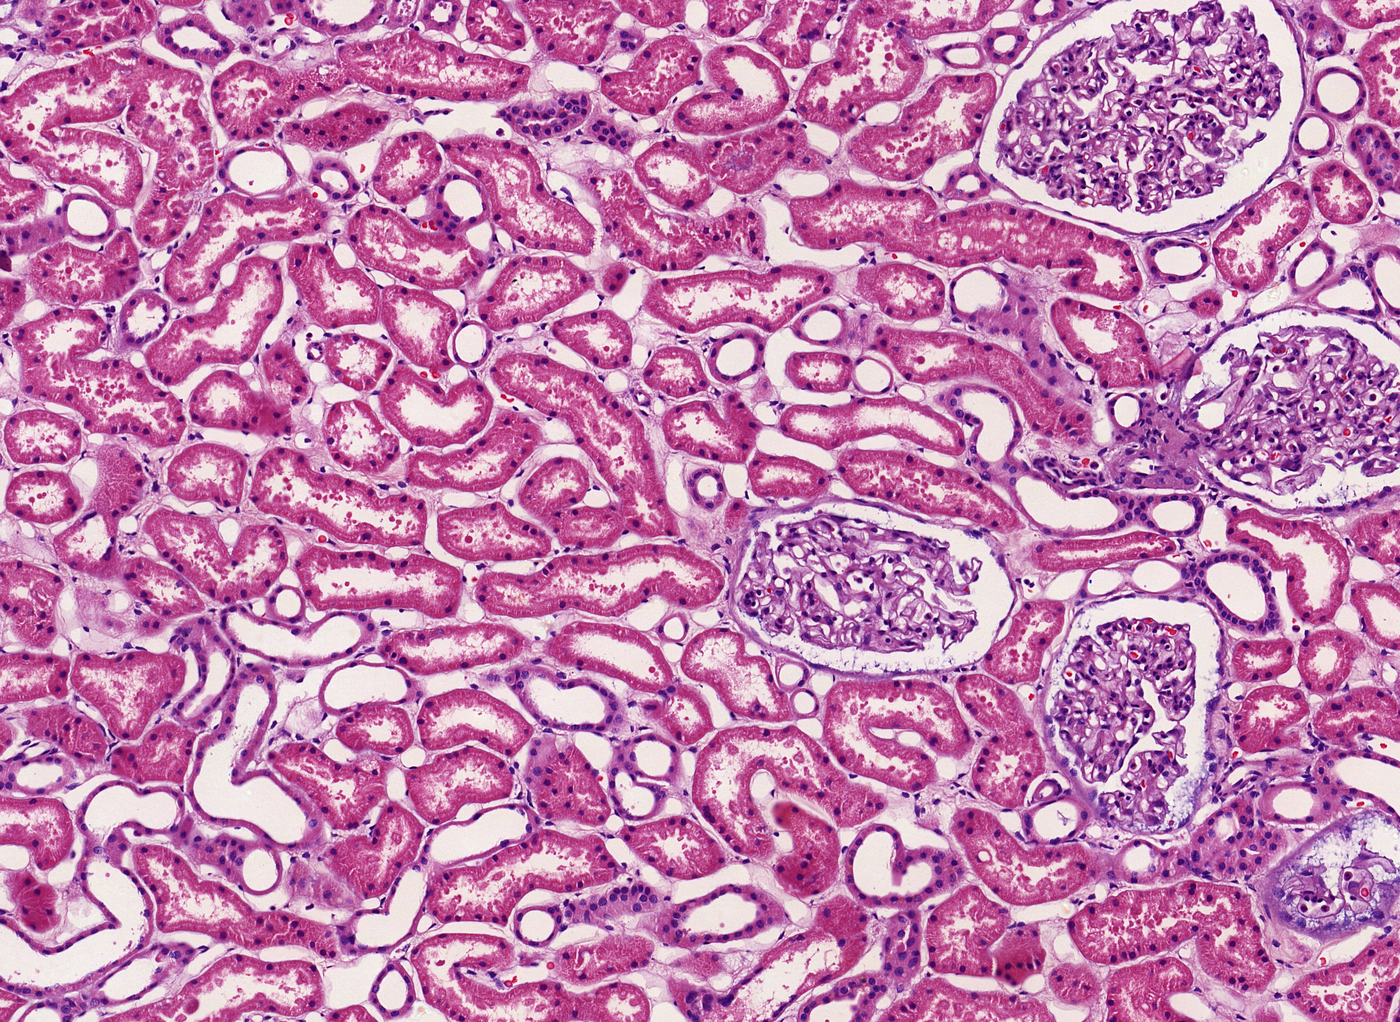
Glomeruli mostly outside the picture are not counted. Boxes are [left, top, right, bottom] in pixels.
Section of human kidney.
4 glomeruli, none sclerosed.
Normal:
- [714, 490, 1003, 678]
- [967, 0, 1305, 249] (cut by the edge)
- [1023, 588, 1226, 835]
- [1172, 300, 1399, 524] (cut by the edge)